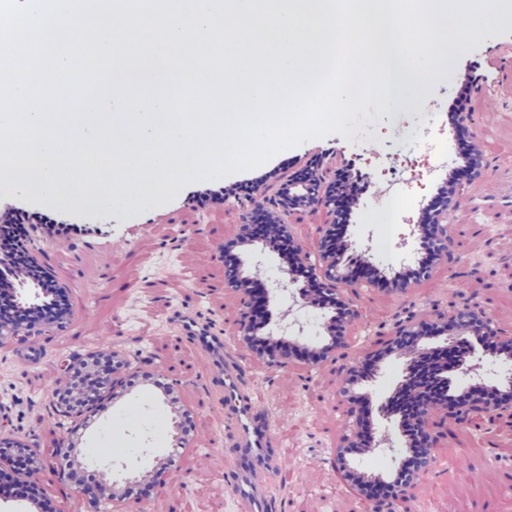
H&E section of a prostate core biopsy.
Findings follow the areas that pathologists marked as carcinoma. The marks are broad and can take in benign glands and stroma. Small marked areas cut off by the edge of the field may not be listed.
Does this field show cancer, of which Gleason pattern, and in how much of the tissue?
No carcinoma. Benign prostate.